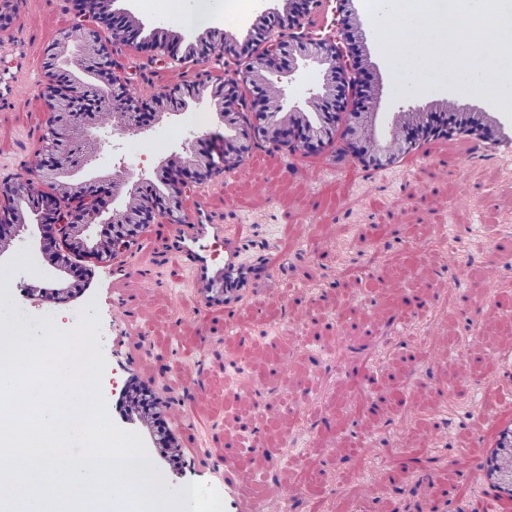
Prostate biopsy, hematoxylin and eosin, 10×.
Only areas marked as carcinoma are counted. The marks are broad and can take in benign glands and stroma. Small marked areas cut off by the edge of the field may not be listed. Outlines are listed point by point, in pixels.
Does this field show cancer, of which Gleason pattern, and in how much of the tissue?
Benign prostatic tissue; no carcinoma.